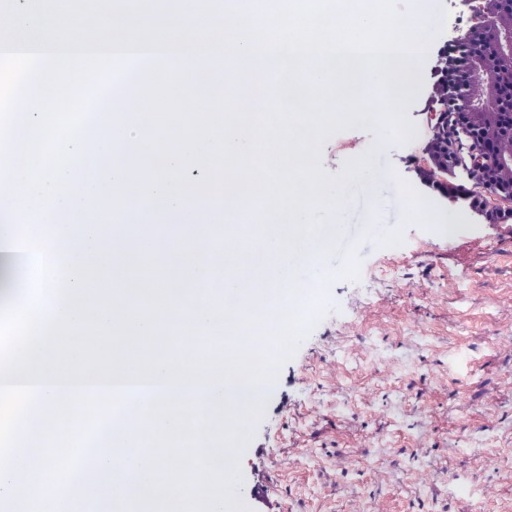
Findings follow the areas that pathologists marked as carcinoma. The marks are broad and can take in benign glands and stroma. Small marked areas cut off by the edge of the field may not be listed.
H&E section of a prostate core biopsy.
Diagnosis: adenocarcinoma of the prostate
Gleason pattern 4: about 20% of the tissue
Cribriform glands are present.